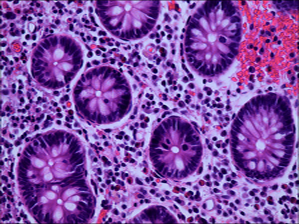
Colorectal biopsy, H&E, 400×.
Findings: bland colorectal crypts without dysplasia.